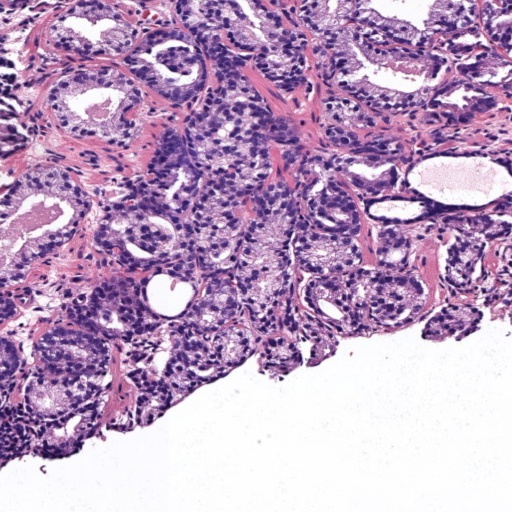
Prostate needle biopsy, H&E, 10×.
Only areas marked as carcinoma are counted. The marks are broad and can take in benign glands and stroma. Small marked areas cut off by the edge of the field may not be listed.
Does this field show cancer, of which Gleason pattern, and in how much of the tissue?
Yes: prostatic adenocarcinoma, Gleason patterns 4 and 3.
Pattern 4 in about 35% and pattern 3 in about 10% of the tissue.